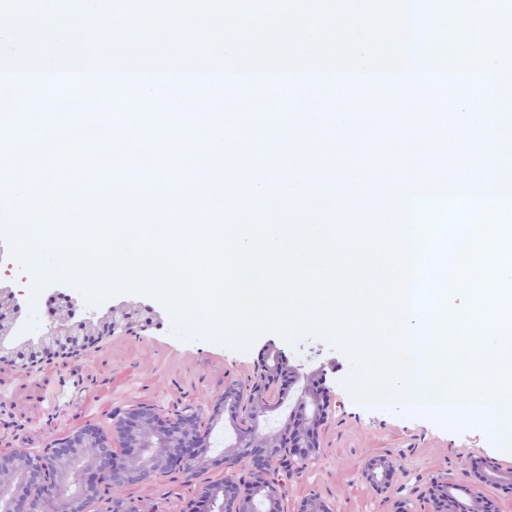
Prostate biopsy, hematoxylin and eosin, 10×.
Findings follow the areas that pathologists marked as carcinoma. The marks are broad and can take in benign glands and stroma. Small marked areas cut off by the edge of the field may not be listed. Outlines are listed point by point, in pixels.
Adenocarcinoma, Gleason pattern 3 in about 55% of the tissue.
Pattern 3:
(321, 386) (268, 355) (193, 410) (136, 410) (49, 448) (0, 453) (0, 511) (267, 511) (278, 484) (316, 467)
(511, 473) (469, 460) (382, 460) (336, 480) (304, 511) (511, 511)